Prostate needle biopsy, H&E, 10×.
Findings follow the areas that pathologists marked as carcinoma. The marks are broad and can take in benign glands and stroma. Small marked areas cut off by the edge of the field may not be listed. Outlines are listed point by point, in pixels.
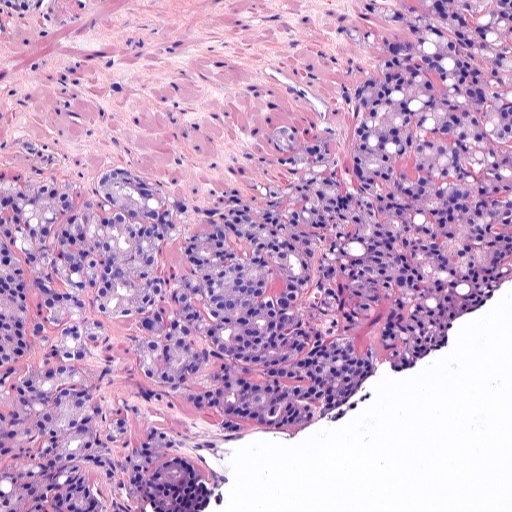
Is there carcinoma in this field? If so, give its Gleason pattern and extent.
Yes: prostatic adenocarcinoma, Gleason pattern 4.
Pattern 4 in about 70% of the tissue.
Pattern 4:
0,219 1,373 10,367 23,351 26,343 26,326 31,314 28,308 28,292 21,262 16,254 15,246 7,234 7,228
511,0 351,0 369,68 331,124 259,132 240,194 176,205 124,162 77,188 1,172 38,316 0,511 149,511 220,428 299,419 511,285